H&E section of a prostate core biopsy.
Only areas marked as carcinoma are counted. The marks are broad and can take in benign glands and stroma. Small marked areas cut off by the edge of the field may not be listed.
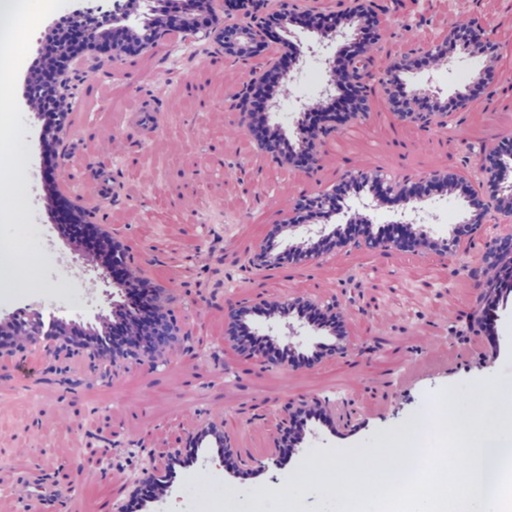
Benign prostatic tissue; no carcinoma.